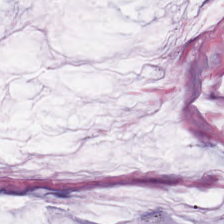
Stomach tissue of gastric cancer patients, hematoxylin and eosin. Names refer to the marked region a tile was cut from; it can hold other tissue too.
Tissue type: mucus.
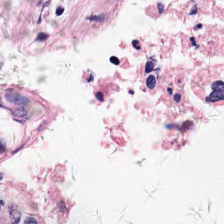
Tissue type: debris.
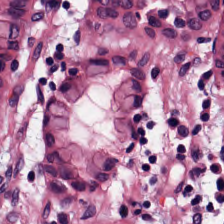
Tissue type: normal mucosa.
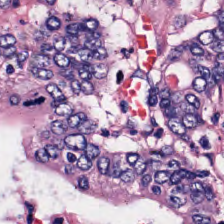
Tissue type: tumor epithelium.